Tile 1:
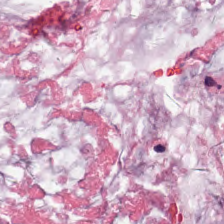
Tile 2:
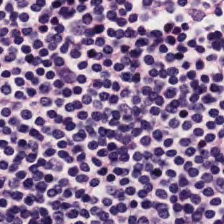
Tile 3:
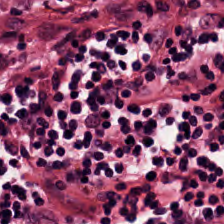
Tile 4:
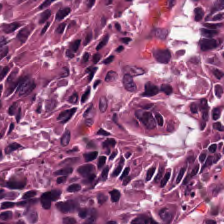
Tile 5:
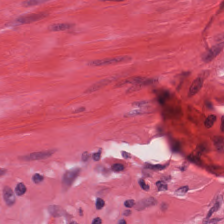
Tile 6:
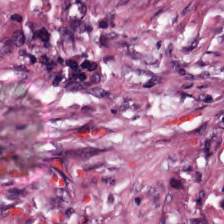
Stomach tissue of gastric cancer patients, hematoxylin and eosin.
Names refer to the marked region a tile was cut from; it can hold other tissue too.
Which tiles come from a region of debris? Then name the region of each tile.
None of them.
Tile 1: mucus.
Tile 2: lymphocyte aggregate.
Tile 3: lymphocyte aggregate.
Tile 4: tumor epithelium.
Tile 5: muscle.
Tile 6: stroma.